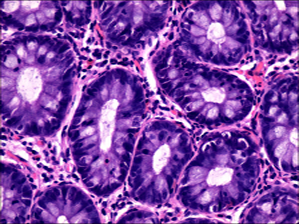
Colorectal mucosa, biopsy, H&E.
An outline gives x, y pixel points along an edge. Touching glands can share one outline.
Epithelium:
(0, 0) (0, 22) (11, 27) (49, 31) (60, 21) (57, 0)
(15, 35) (0, 44) (0, 119) (21, 135) (54, 135) (71, 99) (76, 69) (68, 44) (58, 38)
(0, 162) (0, 223) (24, 223) (31, 188) (18, 165)
(31, 215) (31, 223) (100, 223) (89, 197) (67, 182) (47, 188)
(61, 0) (66, 20) (73, 23) (76, 27) (89, 21) (89, 0)
(124, 69) (107, 70) (86, 87) (68, 131) (76, 174) (104, 197) (122, 184) (132, 134) (146, 114) (138, 76)
(95, 0) (107, 39) (130, 47) (143, 45) (142, 35) (163, 26) (168, 0)
(117, 223) (159, 223) (155, 215) (152, 213) (138, 209) (130, 209) (119, 218)
(169, 121) (147, 126) (136, 149) (128, 184) (130, 195) (142, 203) (165, 201) (172, 191) (172, 180) (192, 155) (192, 139)
(235, 0) (199, 0) (187, 8) (179, 38) (153, 59) (162, 91) (202, 127) (241, 119) (252, 105) (246, 83) (195, 62) (233, 65) (250, 49)
(246, 131) (235, 131) (229, 136) (218, 133) (202, 136) (199, 152) (186, 167) (178, 186) (178, 200) (182, 205) (207, 212) (221, 211) (247, 196) (258, 174) (259, 161) (255, 156) (258, 147)
(239, 223) (298, 223) (298, 192) (268, 185) (244, 208)
(243, 0) (251, 20) (255, 46) (289, 54) (298, 49) (298, 0)
(275, 79) (269, 82) (271, 89) (265, 95) (259, 114) (267, 155) (279, 168) (298, 171) (298, 77)
The findings are those of low-grade intraepithelial neoplasia.